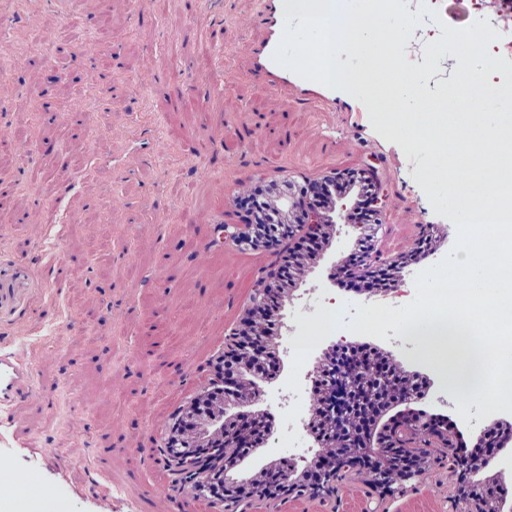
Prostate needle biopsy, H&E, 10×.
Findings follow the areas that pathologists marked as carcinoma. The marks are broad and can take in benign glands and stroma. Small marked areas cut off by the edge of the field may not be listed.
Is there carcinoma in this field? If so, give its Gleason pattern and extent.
Benign prostatic tissue; no carcinoma.